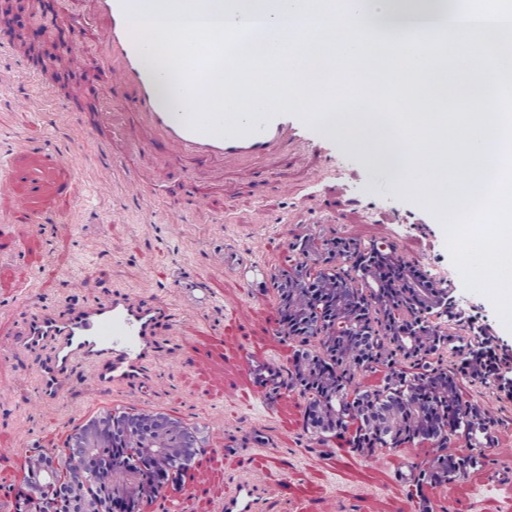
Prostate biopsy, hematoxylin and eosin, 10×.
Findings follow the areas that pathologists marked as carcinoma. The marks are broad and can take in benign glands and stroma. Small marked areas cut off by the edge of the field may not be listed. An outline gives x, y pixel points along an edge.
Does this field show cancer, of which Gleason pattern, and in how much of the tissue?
Yes: adenocarcinoma of the prostate, Gleason pattern 4.
Pattern 4 in about 35% of the tissue.
Cribriform pattern: absent.
Pattern 4:
(511, 339) (397, 238) (363, 225) (298, 230) (263, 273) (261, 339) (272, 355) (241, 373) (270, 429) (198, 433) (127, 408) (74, 412) (60, 448) (16, 444) (1, 511) (149, 511) (186, 476) (201, 478) (198, 462) (213, 448) (275, 443) (340, 476) (404, 472) (405, 511) (440, 511) (441, 493) (480, 476) (502, 443)